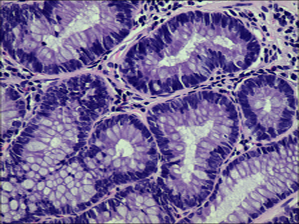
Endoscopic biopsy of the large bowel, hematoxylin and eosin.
Impression: low-grade dysplasia (intraepithelial neoplasia).